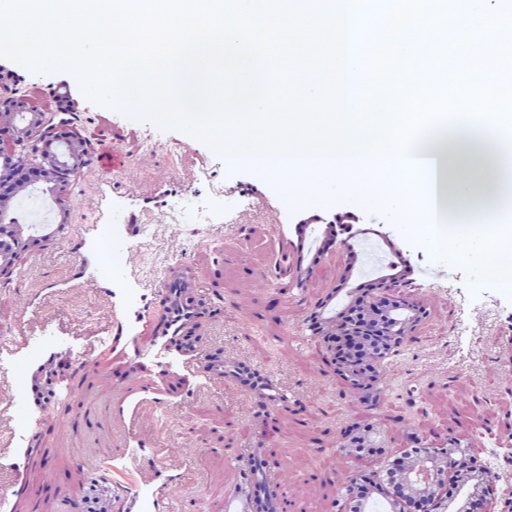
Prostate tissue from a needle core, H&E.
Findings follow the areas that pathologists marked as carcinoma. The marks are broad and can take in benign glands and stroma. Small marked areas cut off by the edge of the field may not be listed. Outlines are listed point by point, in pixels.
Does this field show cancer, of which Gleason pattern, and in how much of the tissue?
Yes: adenocarcinoma, Gleason patterns 3 and 4.
Pattern 3 in about 10% and pattern 4 in under 5% of the tissue.
Pattern 3:
(511, 405) (469, 444) (391, 442) (373, 422) (358, 423) (343, 437) (339, 458) (347, 511) (369, 511) (371, 500) (383, 500) (386, 511) (511, 511)
Pattern 4:
(0, 227) (0, 374) (2, 374) (15, 344) (11, 321) (6, 310) (21, 279) (19, 268) (24, 262) (24, 257) (19, 254) (17, 243) (12, 236)